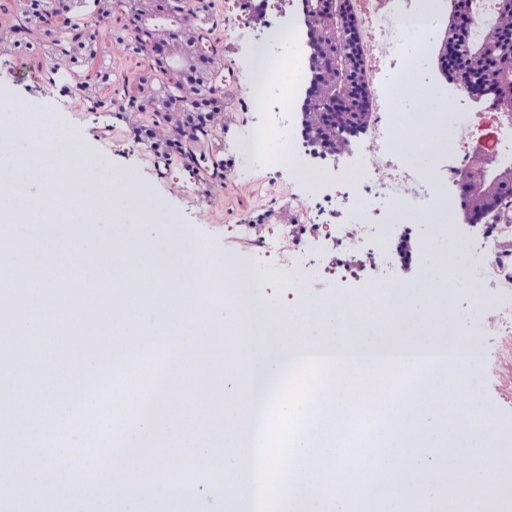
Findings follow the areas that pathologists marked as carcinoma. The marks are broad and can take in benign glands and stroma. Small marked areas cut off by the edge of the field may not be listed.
Prostate biopsy, hematoxylin and eosin, 10×.
Adenocarcinoma of the prostate, Gleason pattern 4 in about 70% of the tissue.